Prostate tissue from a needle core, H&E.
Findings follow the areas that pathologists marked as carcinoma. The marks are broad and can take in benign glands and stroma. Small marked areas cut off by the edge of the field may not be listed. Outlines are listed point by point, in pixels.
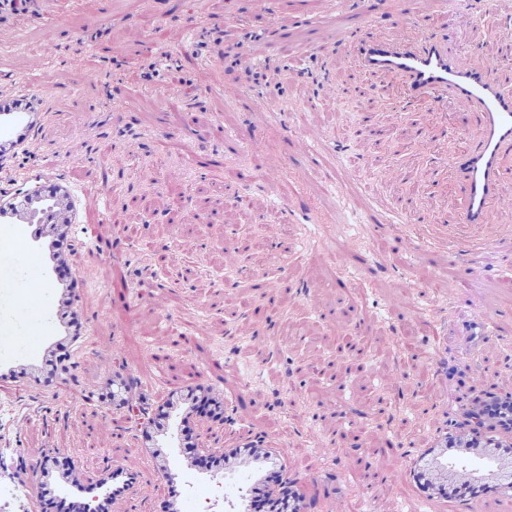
No carcinoma. Benign prostate.